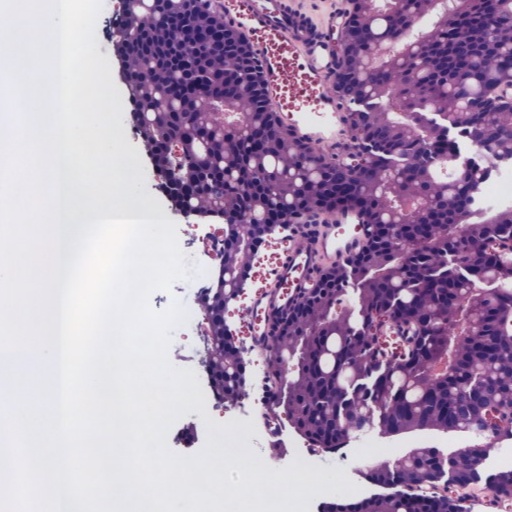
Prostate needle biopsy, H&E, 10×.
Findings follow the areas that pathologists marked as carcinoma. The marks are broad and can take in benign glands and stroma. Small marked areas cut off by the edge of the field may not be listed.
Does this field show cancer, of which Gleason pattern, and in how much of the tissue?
Yes: adenocarcinoma, Gleason pattern 4.
Pattern 4 in nearly all of the tissue.
Cribriform glands are present.